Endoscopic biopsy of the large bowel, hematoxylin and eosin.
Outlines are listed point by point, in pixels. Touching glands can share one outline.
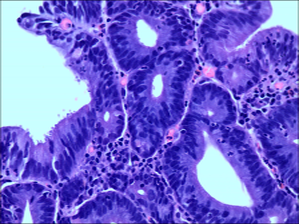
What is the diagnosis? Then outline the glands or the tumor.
High-grade dysplasia (intraepithelial neoplasia).
Epithelium:
42,6 38,14 23,14 18,23 43,35 65,58 65,66 87,84 91,100 67,114 37,144 20,126 0,127 0,184 31,178 57,182 91,142 108,143 123,126 116,74 104,46
0,190 0,223 53,223 56,192 48,187 14,184
173,207 156,175 119,172 110,178 114,191 99,194 60,223 147,223 147,215 158,223 173,223
78,177 71,179 61,189 60,201 62,207 73,200 82,190 83,183
158,0 117,14 109,28 110,46 128,78 131,144 143,158 164,143 197,68 188,49 193,26 187,9
196,84 181,137 162,159 177,201 198,223 298,223 298,200 260,162 227,91
268,0 247,0 233,9 208,13 200,25 199,45 217,67 216,76 237,98 262,74 298,63 298,36 280,25 235,47 269,17
250,120 266,157 278,167 283,180 298,192 298,98